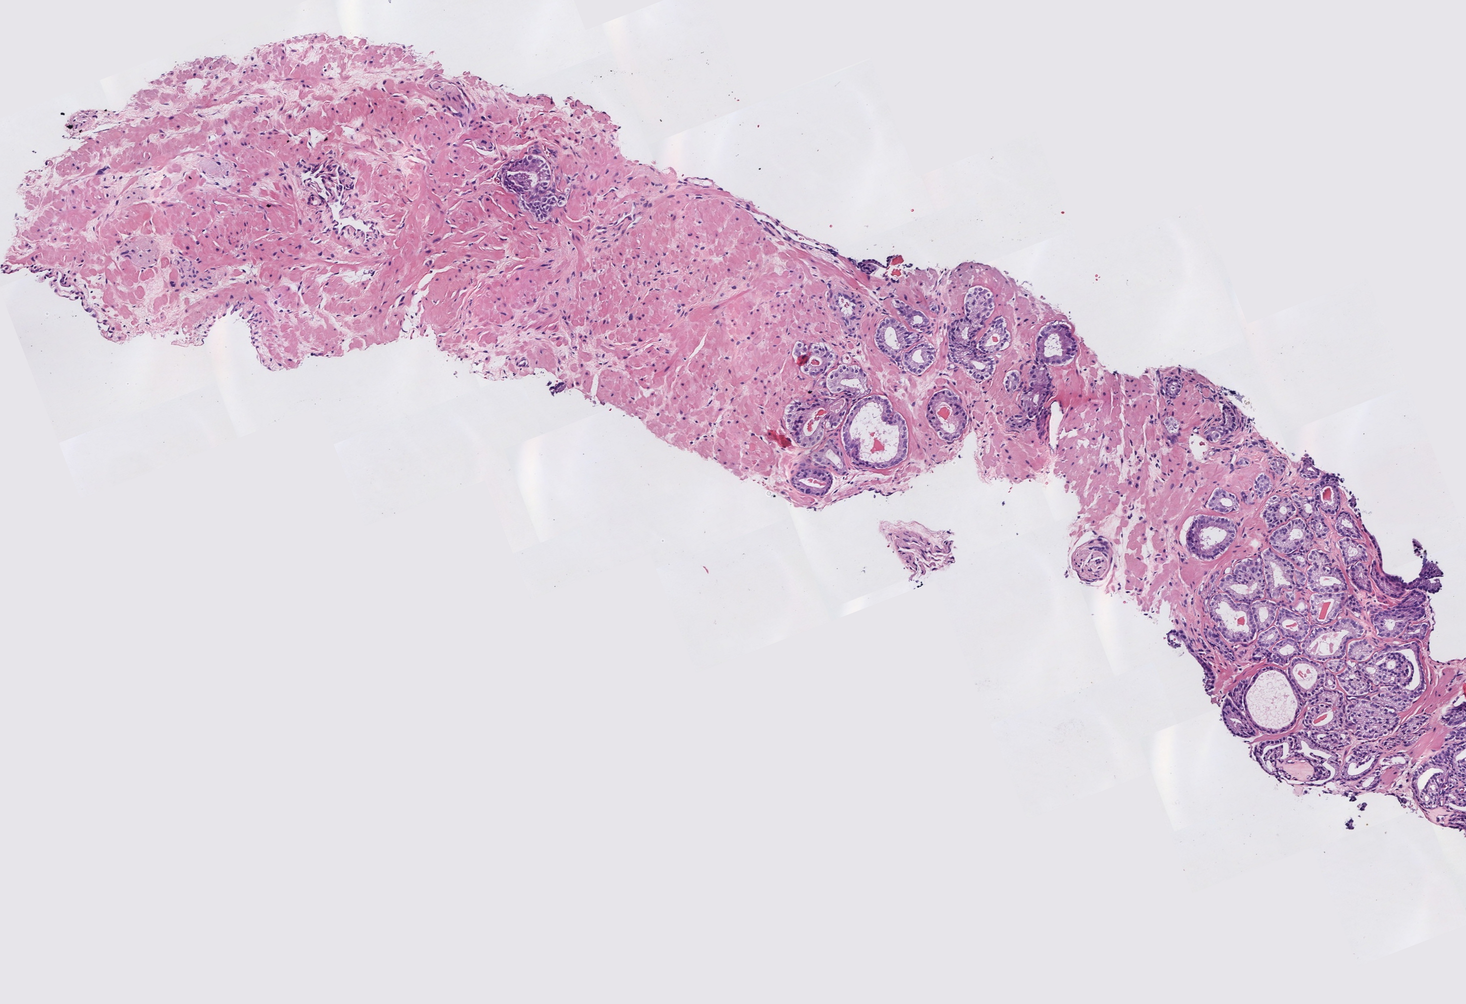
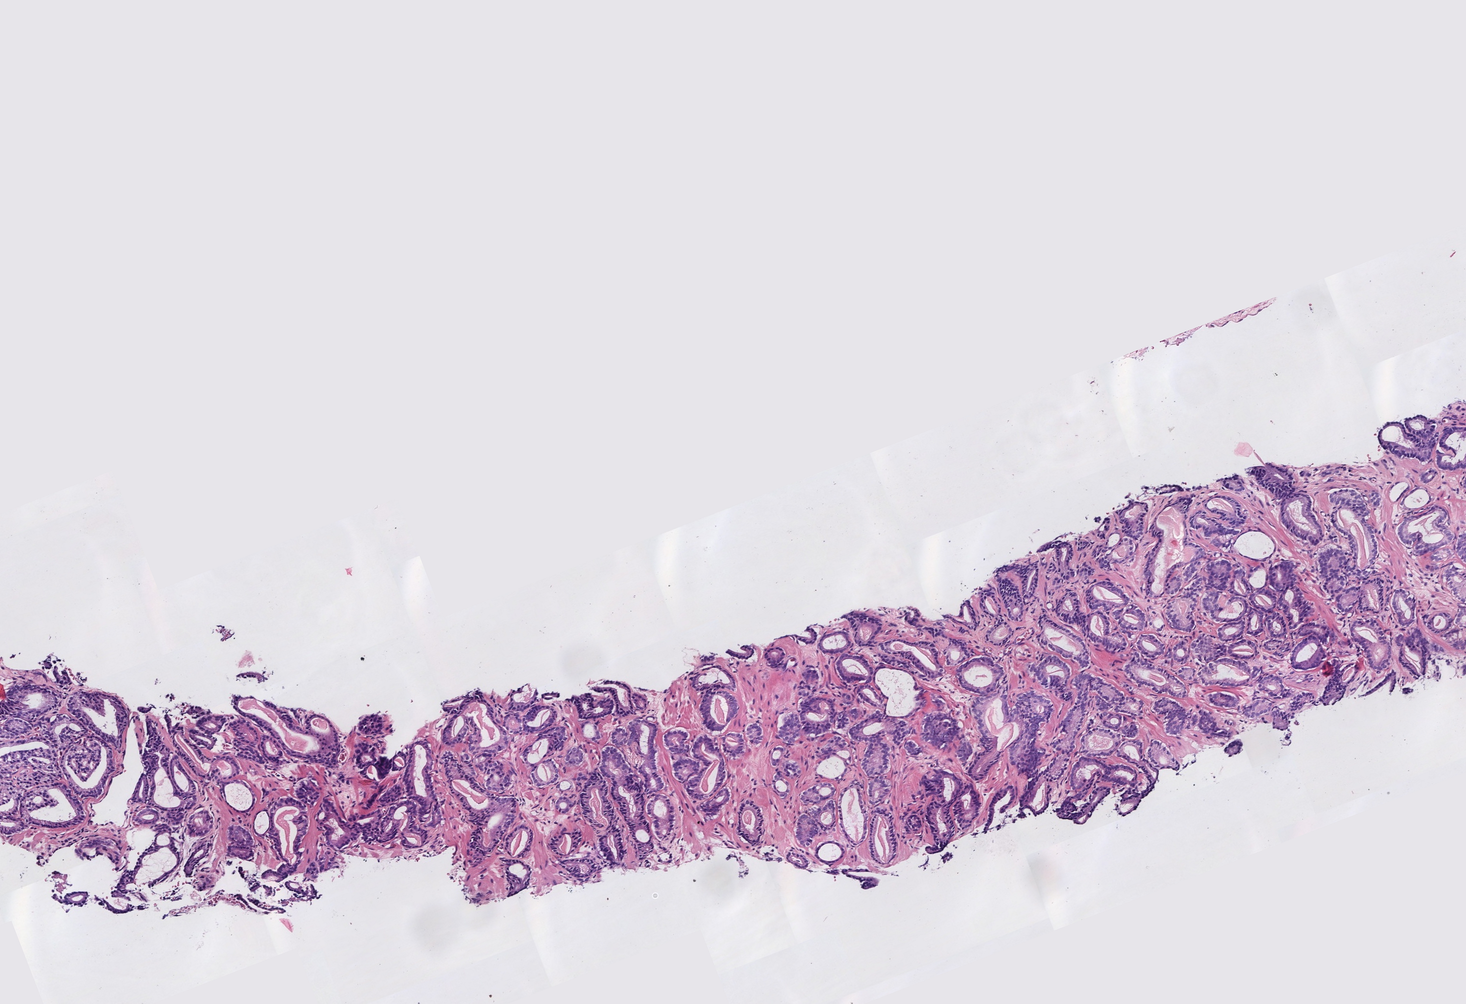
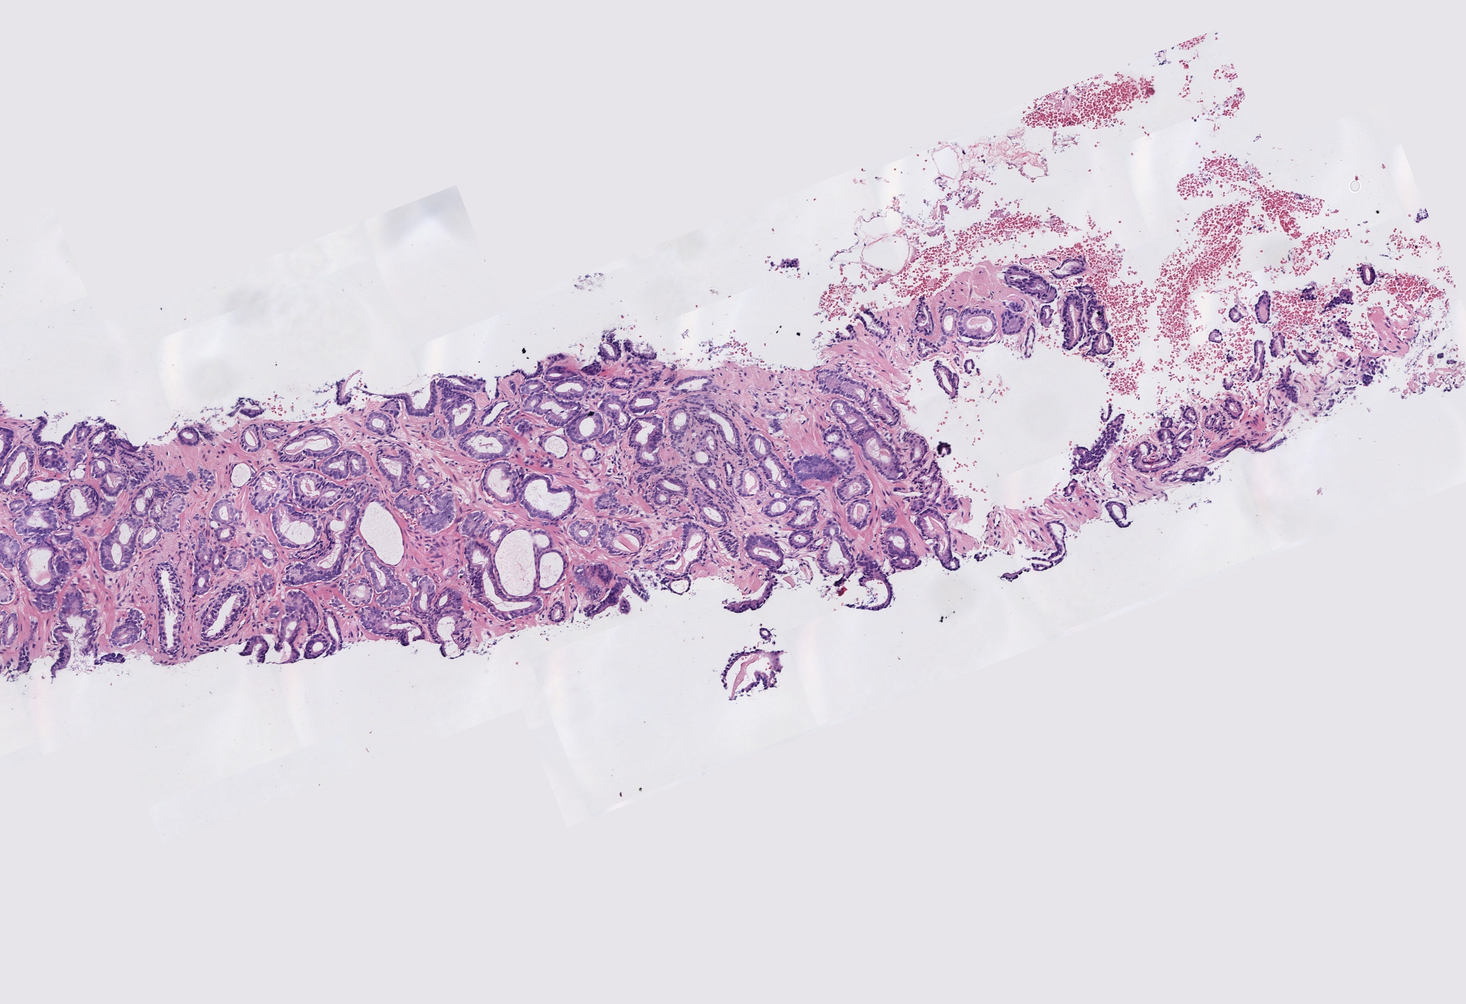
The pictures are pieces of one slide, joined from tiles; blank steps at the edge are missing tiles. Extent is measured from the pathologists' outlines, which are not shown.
Prostate needle biopsy, H&E, low power.
Prostatic adenocarcinoma. The tumor in these pieces is Gleason pattern 3 and involves about 65% of the tissue.
The biopsy was reported as Gleason score 3+4=7, grade group 2.